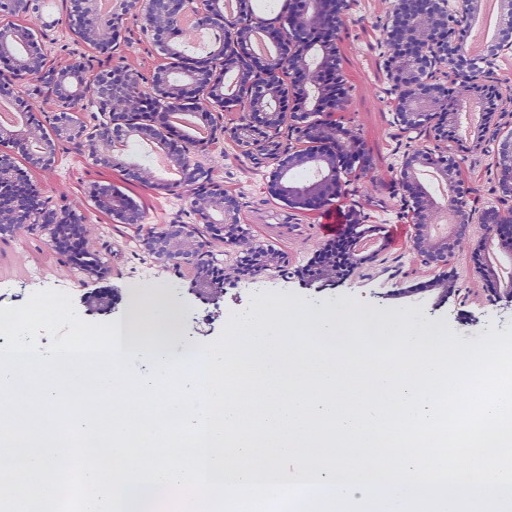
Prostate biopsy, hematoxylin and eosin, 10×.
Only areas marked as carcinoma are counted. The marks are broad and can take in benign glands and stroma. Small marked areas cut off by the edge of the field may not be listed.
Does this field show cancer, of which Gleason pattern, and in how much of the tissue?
Yes: prostatic adenocarcinoma, Gleason pattern 3.
Pattern 3 in nearly all of the tissue.